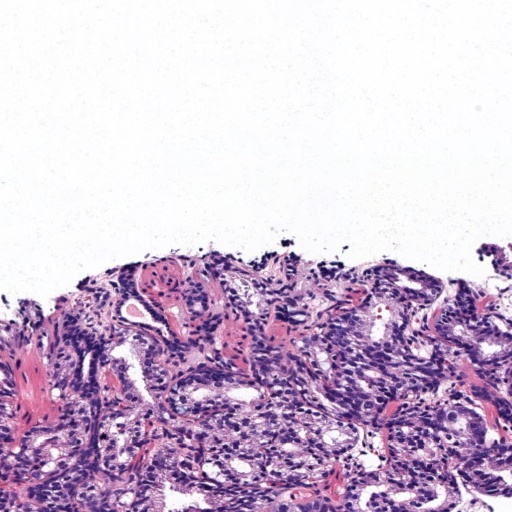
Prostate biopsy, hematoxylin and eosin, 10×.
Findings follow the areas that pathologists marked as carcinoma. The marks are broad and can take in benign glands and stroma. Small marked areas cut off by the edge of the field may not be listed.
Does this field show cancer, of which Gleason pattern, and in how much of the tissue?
Yes: adenocarcinoma, Gleason pattern 4.
Pattern 4 in nearly all of the tissue.
Cribriform pattern: absent.